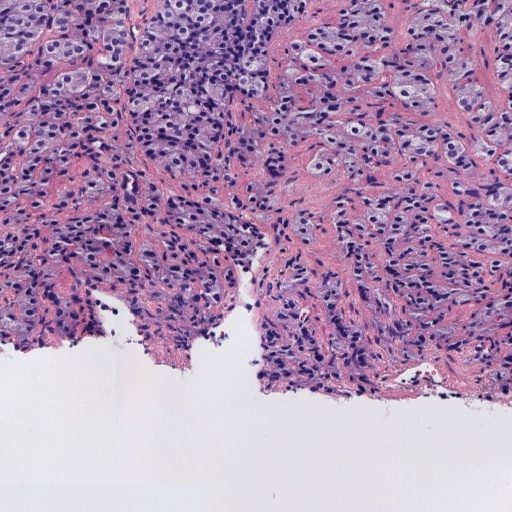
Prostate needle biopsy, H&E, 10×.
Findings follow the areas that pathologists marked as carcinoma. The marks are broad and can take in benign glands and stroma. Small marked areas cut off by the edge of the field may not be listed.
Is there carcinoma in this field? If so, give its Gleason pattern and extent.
Yes: prostatic adenocarcinoma, Gleason pattern 5.
Pattern 5 in nearly all of the tissue.